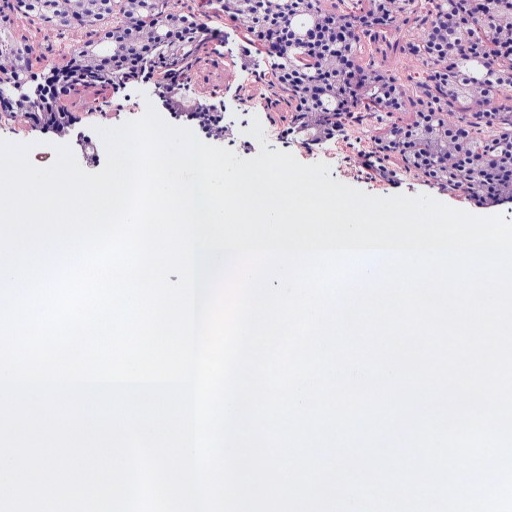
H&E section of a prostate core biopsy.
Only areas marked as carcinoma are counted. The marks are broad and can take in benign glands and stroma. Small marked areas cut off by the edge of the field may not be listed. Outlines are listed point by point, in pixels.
Adenocarcinoma of the prostate, Gleason pattern 4 in about 80% of the tissue.
Cribriform pattern: absent.
Pattern 4:
(0, 0) (0, 104) (205, 74) (511, 197) (511, 0)